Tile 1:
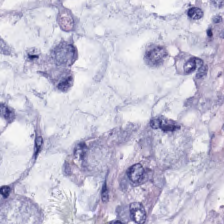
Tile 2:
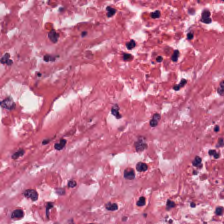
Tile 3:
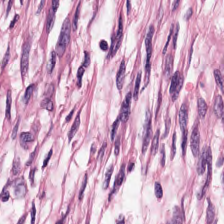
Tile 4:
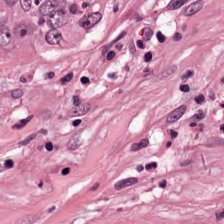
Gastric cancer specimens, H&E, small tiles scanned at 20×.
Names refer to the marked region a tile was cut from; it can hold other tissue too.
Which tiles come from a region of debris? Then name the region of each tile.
Tile 2.
Tile 1: mucin.
Tile 2: debris.
Tile 3: stroma.
Tile 4: stroma.